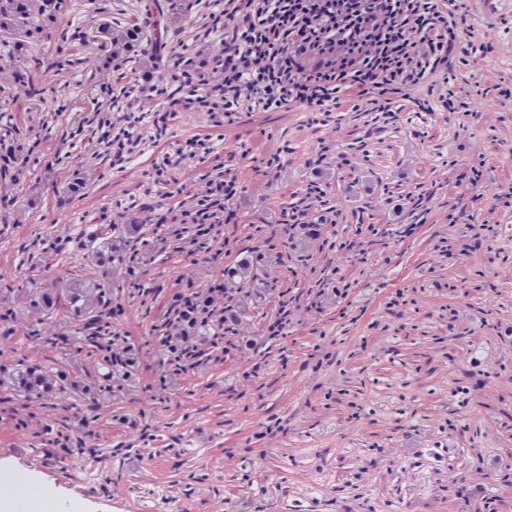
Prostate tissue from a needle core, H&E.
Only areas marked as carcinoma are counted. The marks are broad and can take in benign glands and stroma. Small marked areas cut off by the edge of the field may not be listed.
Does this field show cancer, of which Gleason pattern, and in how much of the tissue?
Yes: adenocarcinoma, Gleason pattern 5.
Pattern 5 in nearly all of the tissue.